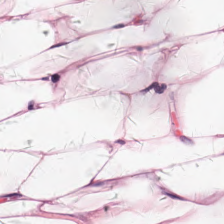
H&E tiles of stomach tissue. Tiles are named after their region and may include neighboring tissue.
Region of adipose tissue.
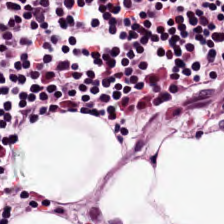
Region of lymphocyte aggregate.
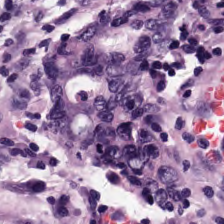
Region of tumor epithelium.
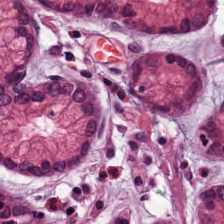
Region of normal mucosa.
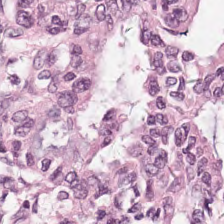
Region of tumor epithelium.
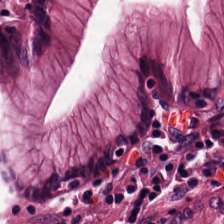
Region of normal mucosa.